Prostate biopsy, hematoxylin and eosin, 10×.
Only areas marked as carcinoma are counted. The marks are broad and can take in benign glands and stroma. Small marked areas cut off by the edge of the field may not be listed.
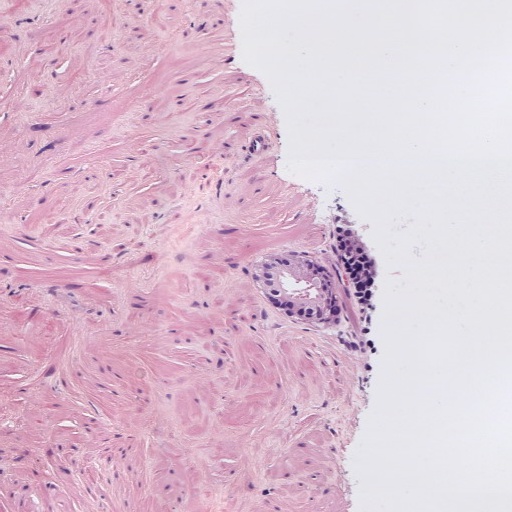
Adenocarcinoma of the prostate, Gleason pattern 3 in under 5% of the tissue.